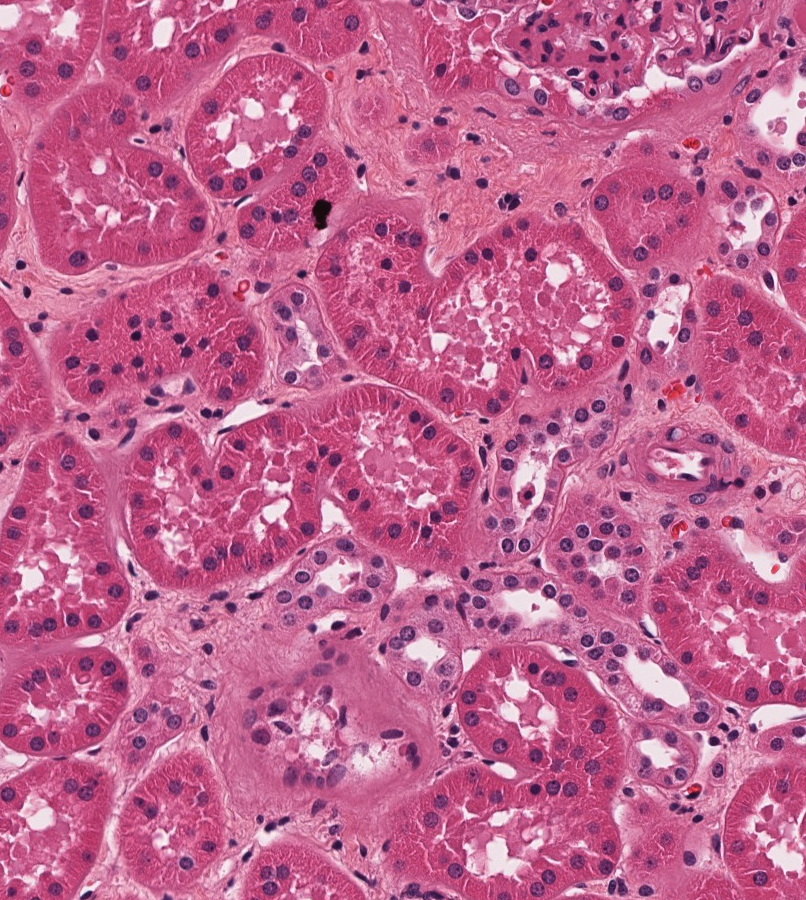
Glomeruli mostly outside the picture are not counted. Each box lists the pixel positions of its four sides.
Section of human kidney stained with hematoxylin and eosin.
One normal glomerulus.
Normal:
- left=420, top=0, right=805, bottom=99 (cut by the edge)